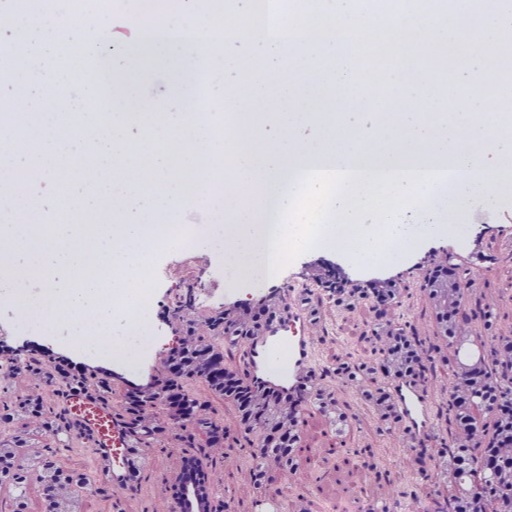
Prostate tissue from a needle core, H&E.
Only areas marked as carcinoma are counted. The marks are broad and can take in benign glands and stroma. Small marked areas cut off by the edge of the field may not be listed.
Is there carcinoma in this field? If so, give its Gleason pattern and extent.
Yes: prostatic adenocarcinoma, Gleason patterns 4 and 5.
Pattern 4 in about 40% and pattern 5 in about 35% of the tissue.
No cribriform glands.